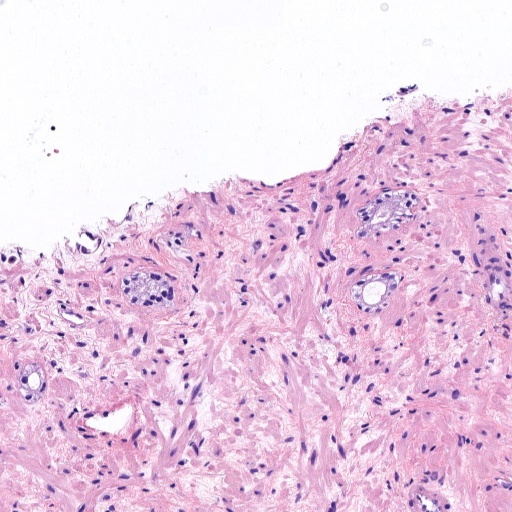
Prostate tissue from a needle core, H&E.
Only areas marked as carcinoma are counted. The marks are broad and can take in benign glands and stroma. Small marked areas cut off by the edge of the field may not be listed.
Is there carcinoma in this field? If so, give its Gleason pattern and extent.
Yes: prostatic adenocarcinoma, Gleason pattern 3.
Pattern 3 in under 5% of the tissue.